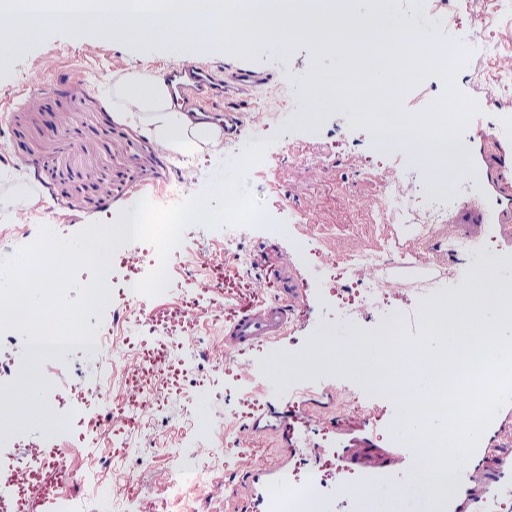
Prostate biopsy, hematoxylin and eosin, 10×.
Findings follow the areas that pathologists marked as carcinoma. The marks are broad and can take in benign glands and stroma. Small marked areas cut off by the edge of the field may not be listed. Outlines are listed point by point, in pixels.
No carcinoma. Benign prostate.